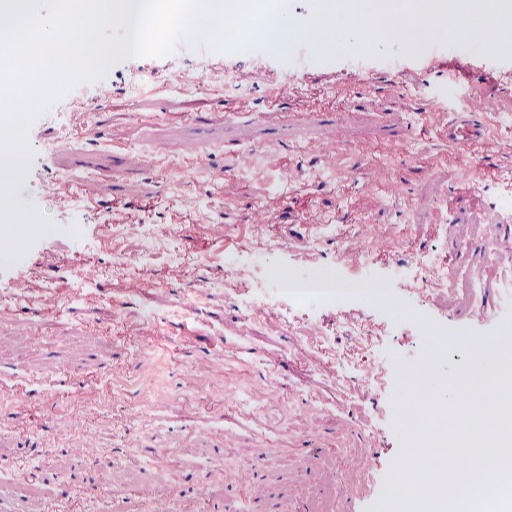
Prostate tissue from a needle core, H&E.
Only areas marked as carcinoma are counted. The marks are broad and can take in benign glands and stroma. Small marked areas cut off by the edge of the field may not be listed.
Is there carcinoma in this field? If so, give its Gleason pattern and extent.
No carcinoma. Benign prostate.